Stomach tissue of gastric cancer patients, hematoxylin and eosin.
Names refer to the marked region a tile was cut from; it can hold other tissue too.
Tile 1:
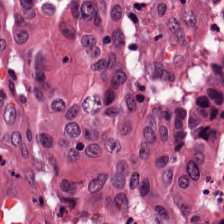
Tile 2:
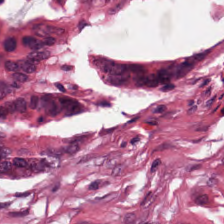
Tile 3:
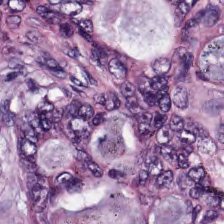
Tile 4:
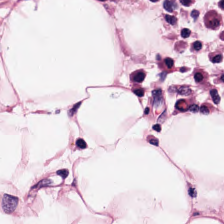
Tile 1: tumor epithelium.
Tile 2: tumor epithelium.
Tile 3: tumor epithelium.
Tile 4: adipose tissue.